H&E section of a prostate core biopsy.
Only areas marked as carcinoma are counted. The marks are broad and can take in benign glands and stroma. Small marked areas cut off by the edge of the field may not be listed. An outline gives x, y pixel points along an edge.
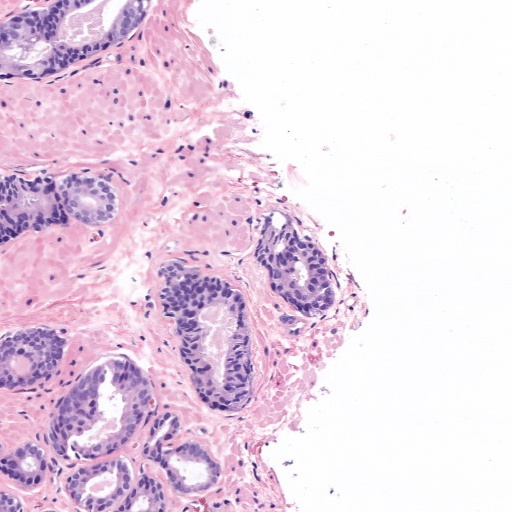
Diagnosis: adenocarcinoma
Gleason pattern 3: about 35% of the tissue
Pattern 3:
235,288 178,258 155,266 151,304 189,378 165,405 154,401 130,355 102,356 63,379 69,347 45,324 0,333 0,511 164,511 169,500 215,491 222,476 208,448 170,440 182,425 249,399 249,343
154,0 59,0 40,12 13,13 0,23 0,77 51,81 115,57 151,24